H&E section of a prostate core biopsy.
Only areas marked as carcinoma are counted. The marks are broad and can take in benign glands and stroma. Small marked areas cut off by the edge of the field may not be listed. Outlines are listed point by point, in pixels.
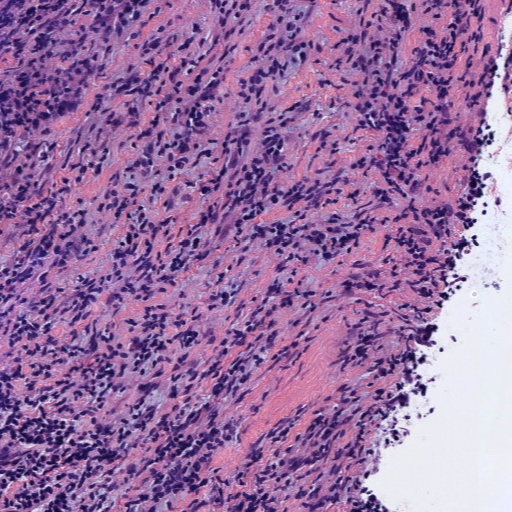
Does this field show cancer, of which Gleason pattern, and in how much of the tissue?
Yes: adenocarcinoma of the prostate, Gleason pattern 5.
Pattern 5 in about 30% of the tissue.
Pattern 5:
(0, 272) (0, 511) (348, 511) (350, 470) (333, 447) (226, 453) (179, 439) (225, 305) (206, 240) (115, 224)